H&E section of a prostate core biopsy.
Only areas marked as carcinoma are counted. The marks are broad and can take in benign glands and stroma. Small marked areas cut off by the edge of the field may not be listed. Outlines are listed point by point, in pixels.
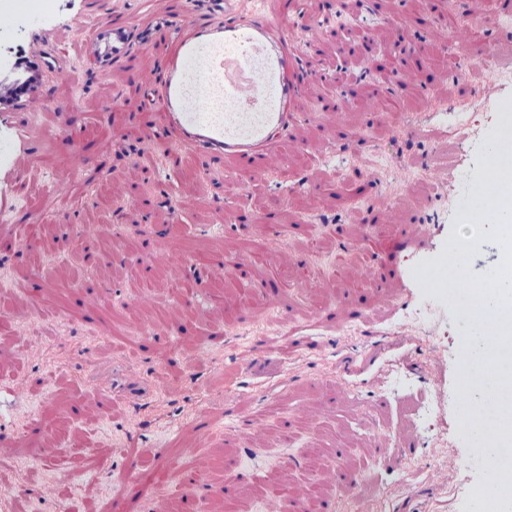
Benign prostatic tissue; no carcinoma.